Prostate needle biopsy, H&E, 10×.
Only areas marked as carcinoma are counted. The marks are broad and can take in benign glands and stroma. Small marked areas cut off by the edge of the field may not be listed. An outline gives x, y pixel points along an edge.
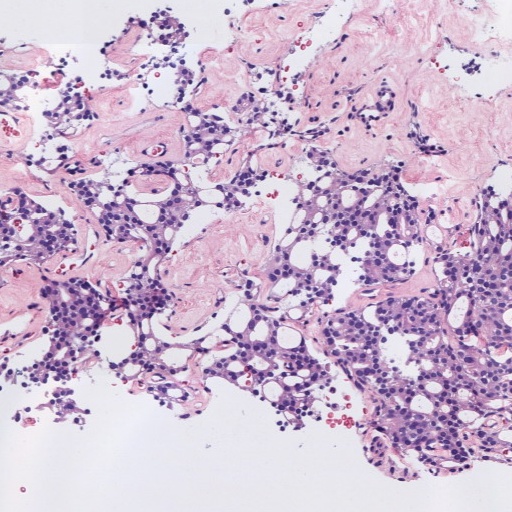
Adenocarcinoma of the prostate, Gleason pattern 4 in about 80% of the tissue.
There is a cribriform component.
Pattern 4:
(0, 62) (0, 375) (37, 332) (30, 429) (40, 414) (64, 426) (77, 381) (123, 358) (137, 398) (180, 422) (226, 383) (267, 404) (278, 431) (352, 432) (364, 462) (511, 468) (511, 188) (497, 188) (511, 153) (434, 194) (404, 176) (446, 168) (459, 148) (399, 92) (329, 165) (245, 168) (301, 160) (352, 130) (369, 84) (266, 87) (239, 113) (202, 110) (184, 53) (145, 15) (97, 48) (95, 83) (68, 50) (80, 87)